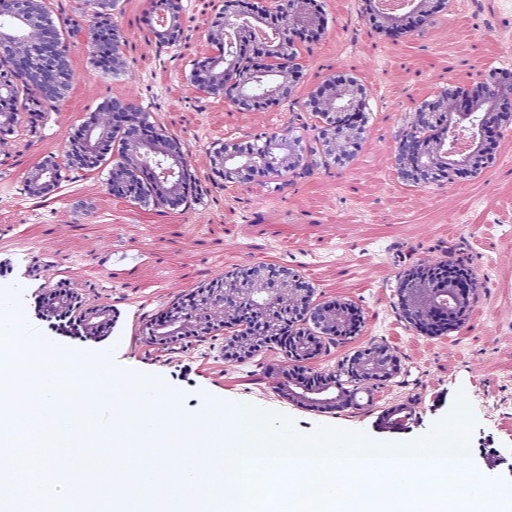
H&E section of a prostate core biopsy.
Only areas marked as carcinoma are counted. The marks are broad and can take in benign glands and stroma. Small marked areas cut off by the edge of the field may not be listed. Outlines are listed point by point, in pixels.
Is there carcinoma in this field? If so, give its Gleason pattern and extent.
Yes: adenocarcinoma of the prostate, Gleason pattern 3.
Pattern 3 in nearly all of the tissue.
Pattern 3:
0,0 0,212 133,216 48,272 52,334 127,323 120,359 404,436 466,380 476,455 511,477 511,381 471,350 486,278 448,232 511,123 511,37 463,0